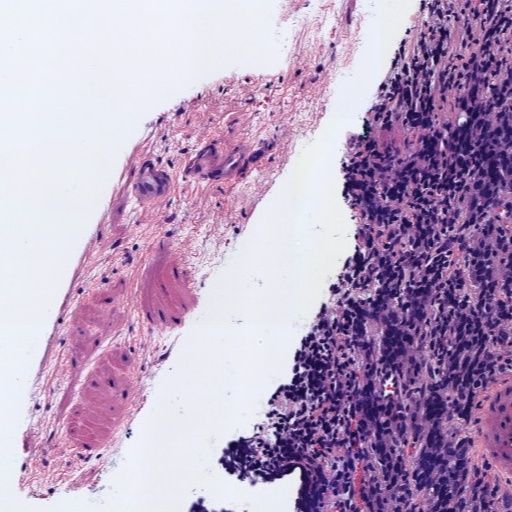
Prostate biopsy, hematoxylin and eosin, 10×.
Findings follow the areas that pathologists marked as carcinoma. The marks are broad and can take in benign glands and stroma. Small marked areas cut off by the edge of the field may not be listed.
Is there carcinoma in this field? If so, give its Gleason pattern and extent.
Yes: adenocarcinoma, Gleason pattern 5.
Pattern 5 in about 40% of the tissue.